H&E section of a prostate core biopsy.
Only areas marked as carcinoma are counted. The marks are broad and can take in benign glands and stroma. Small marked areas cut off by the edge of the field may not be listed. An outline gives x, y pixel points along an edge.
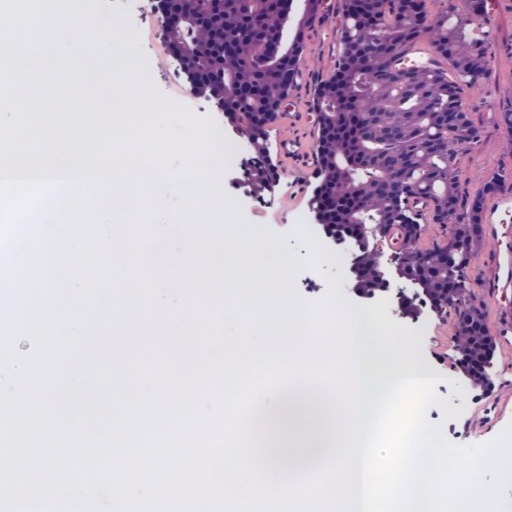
Diagnosis: prostatic adenocarcinoma
Gleason pattern 4: about 80% of the tissue
There is a cribriform component.
Pattern 4:
145,0 182,81 208,101 245,151 275,153 275,126 296,60 328,0
340,0 336,77 313,122 313,219 352,270 372,248 407,269 447,319 444,362 498,398 511,391 511,80 490,61 487,0